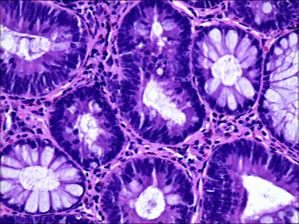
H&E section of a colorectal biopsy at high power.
Diagnosis: low-grade intraepithelial neoplasia.